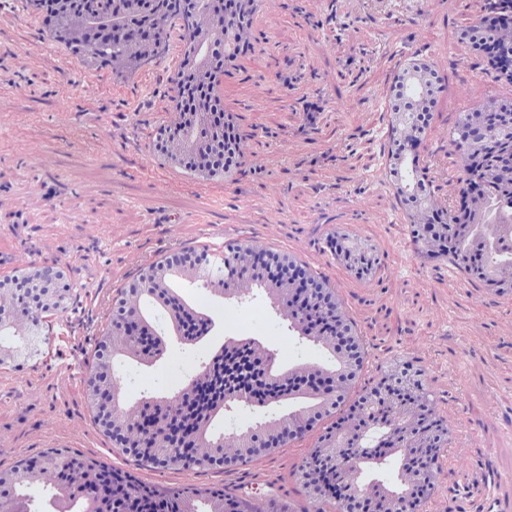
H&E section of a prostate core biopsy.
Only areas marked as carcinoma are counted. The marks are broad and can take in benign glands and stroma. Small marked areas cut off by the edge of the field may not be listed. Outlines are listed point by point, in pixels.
Adenocarcinoma of the prostate, Gleason pattern 4 in about 60% of the tissue.
No cribriform glands.
Pattern 4:
41,13 102,84 135,88 175,48 140,131 186,176 190,224 174,246 92,279 51,250 0,265 0,375 72,376 90,432 10,466 0,511 34,511 38,490 46,511 419,511 447,423 413,378 415,349 456,285 511,287 511,0 464,0 465,52 498,89 447,117 459,205 442,198 441,78 408,54 377,83 382,184 409,229 397,244 328,229 313,252 281,252 260,231 219,82 255,0 75,0